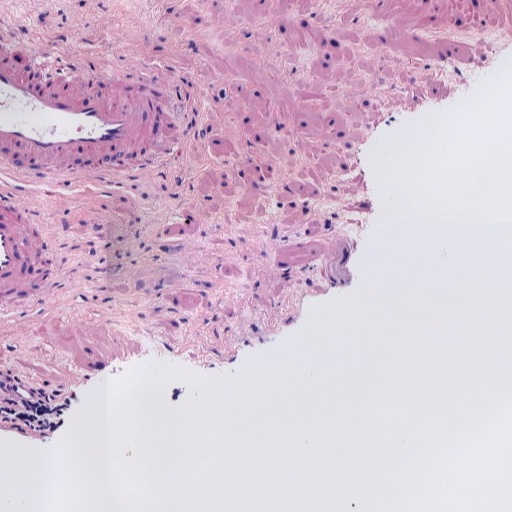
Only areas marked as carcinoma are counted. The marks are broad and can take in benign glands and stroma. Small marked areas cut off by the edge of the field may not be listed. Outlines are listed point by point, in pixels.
Prostate biopsy, hematoxylin and eosin, 10×.
No carcinoma. Benign prostate.